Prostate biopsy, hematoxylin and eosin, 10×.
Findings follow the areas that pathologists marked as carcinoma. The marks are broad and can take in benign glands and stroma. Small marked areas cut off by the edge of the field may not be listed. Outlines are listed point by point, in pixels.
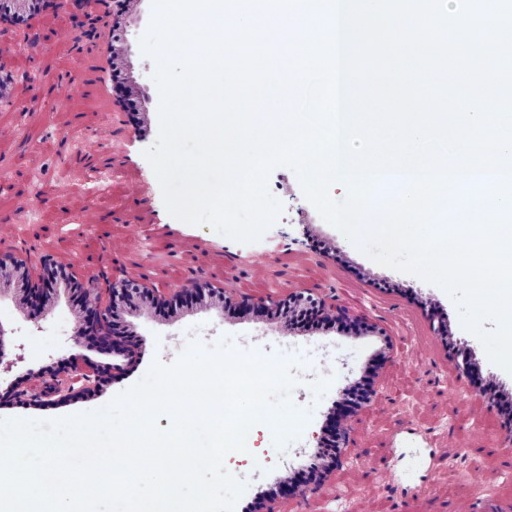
Benign prostatic tissue; no carcinoma.